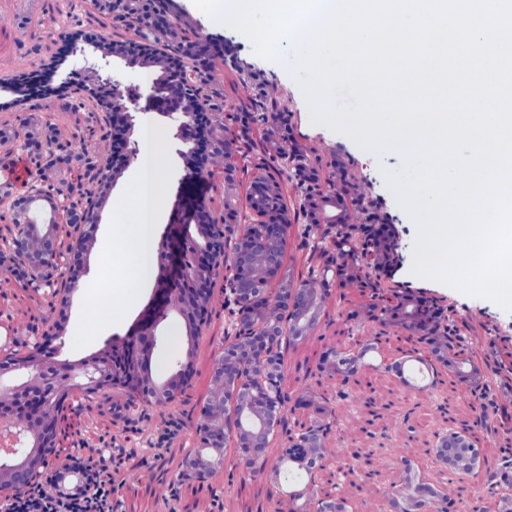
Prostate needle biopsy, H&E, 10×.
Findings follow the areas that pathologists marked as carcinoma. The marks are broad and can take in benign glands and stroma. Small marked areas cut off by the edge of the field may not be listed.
Adenocarcinoma of the prostate, Gleason pattern 4 in nearly all of the tissue.